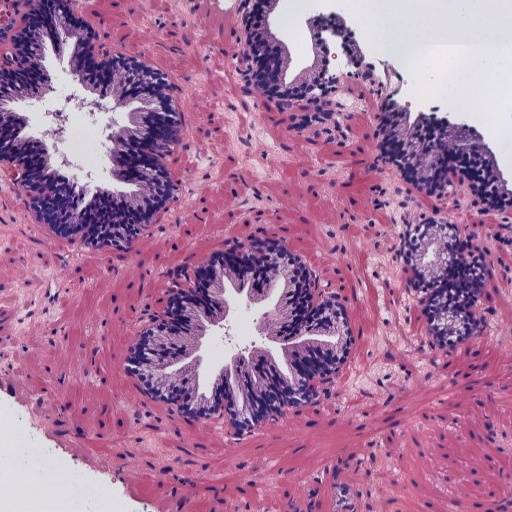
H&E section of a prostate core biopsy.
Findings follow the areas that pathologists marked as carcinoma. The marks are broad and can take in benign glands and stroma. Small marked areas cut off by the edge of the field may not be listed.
Benign prostatic tissue; no carcinoma.